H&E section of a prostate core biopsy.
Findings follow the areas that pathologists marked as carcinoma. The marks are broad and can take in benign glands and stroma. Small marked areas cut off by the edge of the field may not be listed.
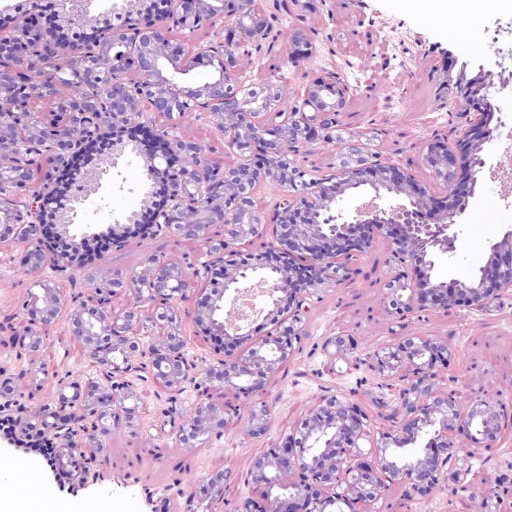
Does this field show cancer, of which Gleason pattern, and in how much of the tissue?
Yes: prostatic adenocarcinoma, Gleason pattern 4.
Pattern 4 in about 55% of the tissue.
No cribriform glands.